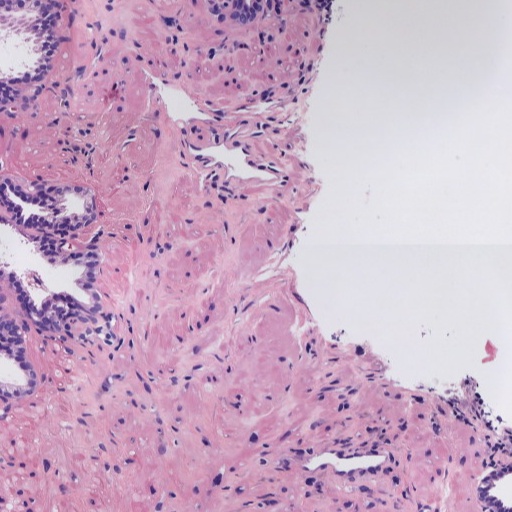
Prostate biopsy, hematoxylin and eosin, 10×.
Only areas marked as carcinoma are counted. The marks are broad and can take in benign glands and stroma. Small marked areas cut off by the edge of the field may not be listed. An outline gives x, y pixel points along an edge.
No carcinoma. Benign prostate.